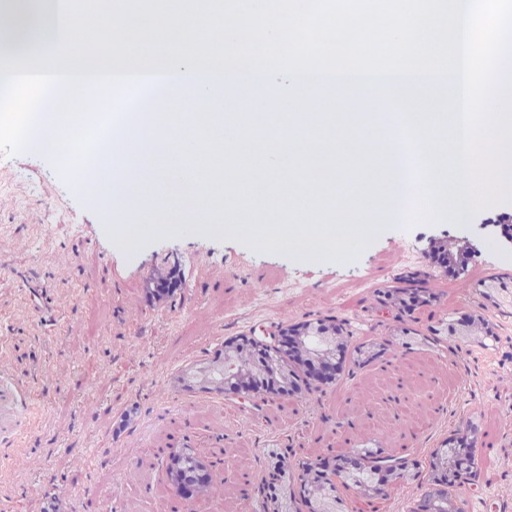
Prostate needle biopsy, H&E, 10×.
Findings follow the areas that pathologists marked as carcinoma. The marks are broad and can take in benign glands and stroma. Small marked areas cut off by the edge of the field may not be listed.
Adenocarcinoma, Gleason pattern 3 in about 50% of the tissue.